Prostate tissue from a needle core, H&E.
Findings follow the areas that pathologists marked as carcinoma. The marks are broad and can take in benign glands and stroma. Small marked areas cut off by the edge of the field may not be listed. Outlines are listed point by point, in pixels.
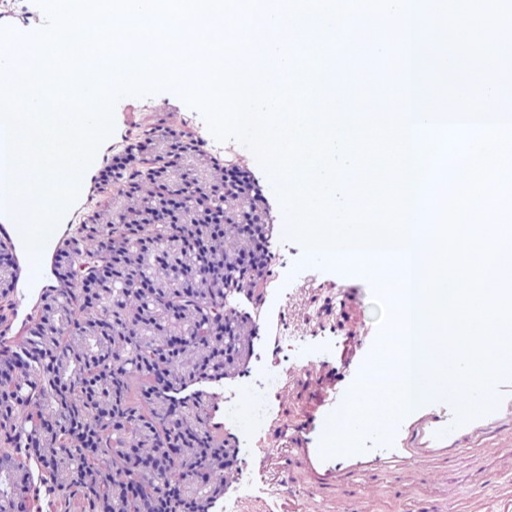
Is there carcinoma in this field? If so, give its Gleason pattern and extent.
Yes: prostatic adenocarcinoma, Gleason pattern 4.
Pattern 4 in about 75% of the tissue.
No cribriform glands.
Pattern 4:
194,110 142,125 105,157 34,295 0,219 0,511 218,511 220,500 257,511 271,366 301,278 274,308 270,349 257,342 270,286 300,250 274,249 278,219 232,143 212,151